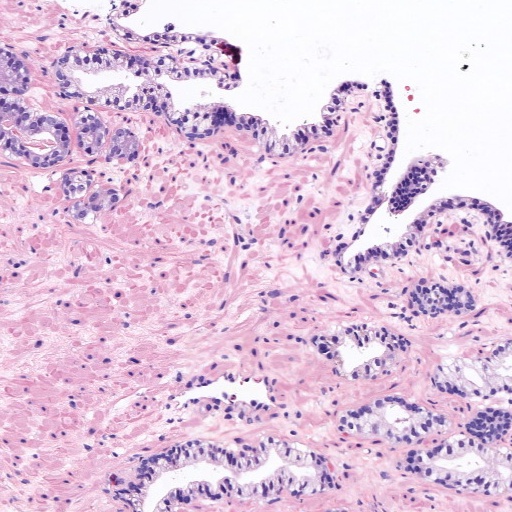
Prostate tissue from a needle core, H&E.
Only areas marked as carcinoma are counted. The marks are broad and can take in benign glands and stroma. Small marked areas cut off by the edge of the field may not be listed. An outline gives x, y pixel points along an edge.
Diagnosis: adenocarcinoma of the prostate
Gleason pattern 3: about 5% of the tissue
Pattern 3:
(0, 13) (0, 179) (72, 223) (106, 222) (127, 201) (121, 168) (141, 156) (138, 128) (95, 106) (42, 103) (34, 56)